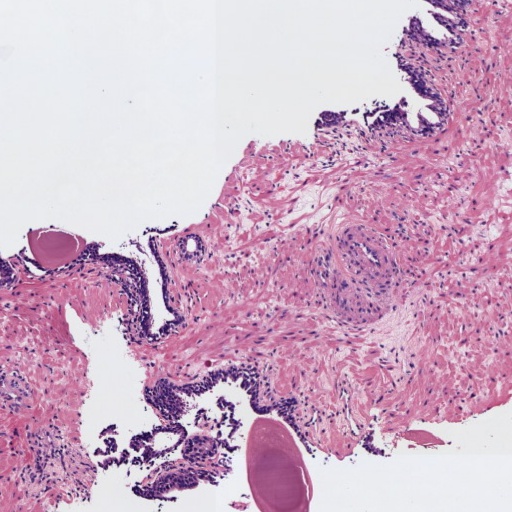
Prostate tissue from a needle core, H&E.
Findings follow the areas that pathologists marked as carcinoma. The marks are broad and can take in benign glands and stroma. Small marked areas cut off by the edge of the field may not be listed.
No carcinoma. Benign prostate.